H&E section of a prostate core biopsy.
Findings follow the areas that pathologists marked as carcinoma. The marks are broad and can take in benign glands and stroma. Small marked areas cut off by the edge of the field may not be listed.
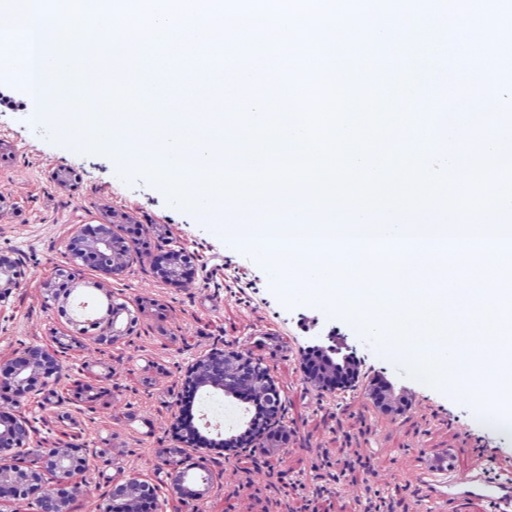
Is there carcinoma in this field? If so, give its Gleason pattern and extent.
Yes: prostatic adenocarcinoma, Gleason pattern 3.
Pattern 3 in about 10% of the tissue.